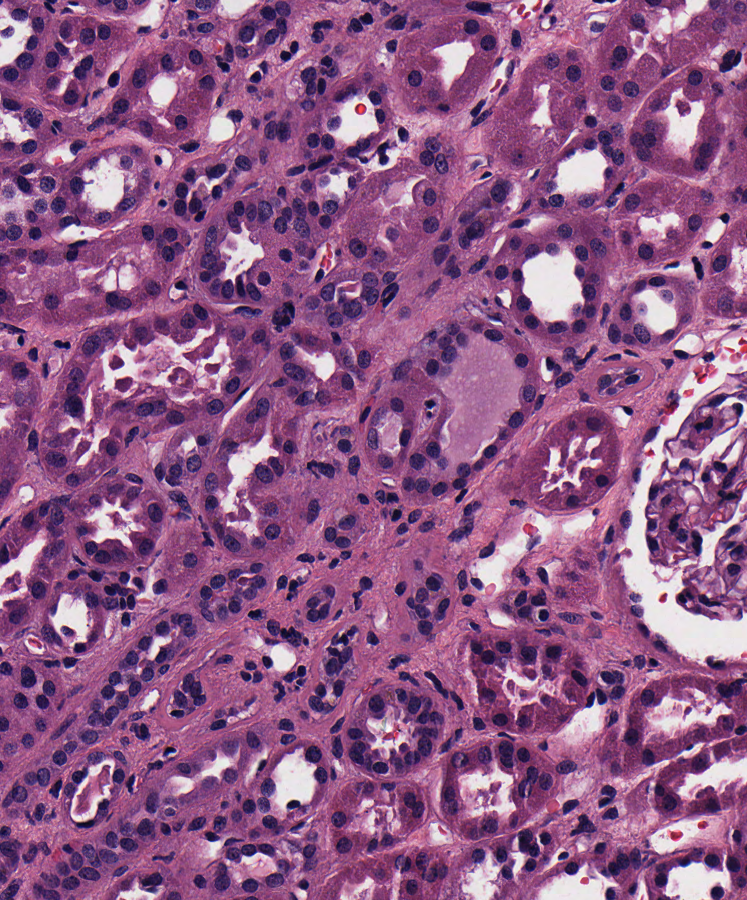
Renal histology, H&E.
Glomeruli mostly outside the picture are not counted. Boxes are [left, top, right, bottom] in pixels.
Non-sclerosed glomerulus: [608, 320, 746, 681] (cut by the edge)
One non-sclerosed glomerulus.